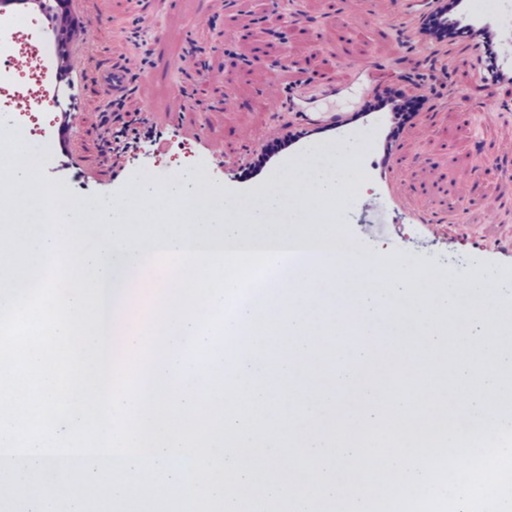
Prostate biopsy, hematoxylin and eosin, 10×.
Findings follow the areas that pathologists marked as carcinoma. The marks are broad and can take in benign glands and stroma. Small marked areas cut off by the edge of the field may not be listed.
No carcinoma. Benign prostate.